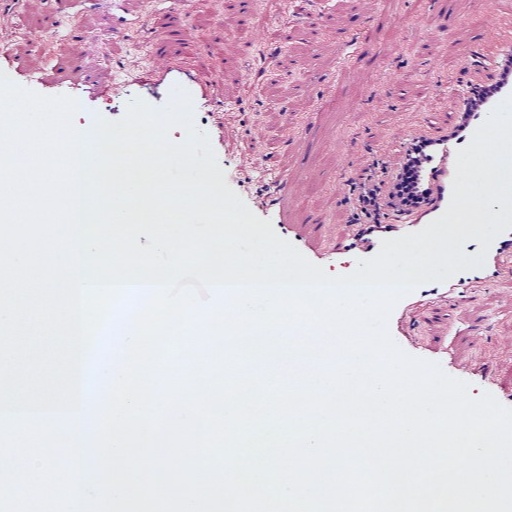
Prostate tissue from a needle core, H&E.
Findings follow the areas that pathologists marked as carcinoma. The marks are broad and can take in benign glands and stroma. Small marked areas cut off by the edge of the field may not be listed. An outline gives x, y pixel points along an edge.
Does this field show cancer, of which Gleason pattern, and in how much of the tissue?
Benign prostatic tissue; no carcinoma.